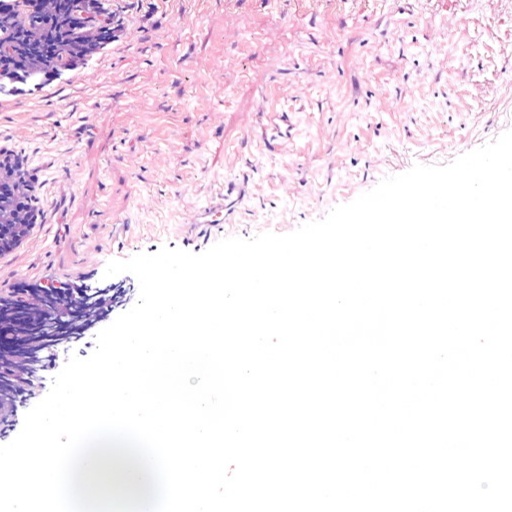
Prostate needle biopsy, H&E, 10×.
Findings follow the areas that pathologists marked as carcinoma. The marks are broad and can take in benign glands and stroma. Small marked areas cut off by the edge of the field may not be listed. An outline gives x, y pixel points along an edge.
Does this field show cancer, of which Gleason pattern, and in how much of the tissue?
Yes: adenocarcinoma, Gleason pattern 5.
Pattern 5 in about 20% of the tissue.
Pattern 5:
(102, 296) (70, 282) (43, 278) (13, 282) (16, 300) (0, 296) (0, 434) (7, 427) (13, 398) (34, 361) (44, 353) (78, 343) (102, 319)
(13, 150) (0, 150) (0, 266) (23, 252) (34, 227) (34, 219) (27, 226) (27, 179) (34, 194) (39, 177) (27, 168) (27, 157) (25, 168)
(0, 93) (71, 77) (94, 53) (119, 41) (119, 20) (88, 0) (0, 4)